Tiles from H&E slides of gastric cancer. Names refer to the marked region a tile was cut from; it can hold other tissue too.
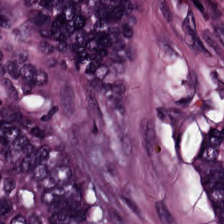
Tissue class: tumor epithelium.
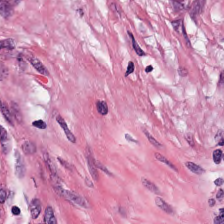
Tissue class: stroma.
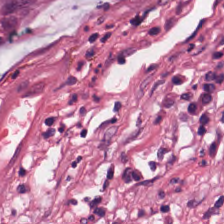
Tissue class: stroma.
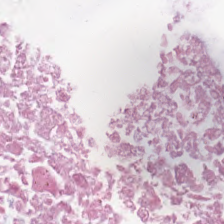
Tissue class: debris.
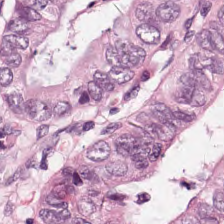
Tissue class: tumor epithelium.
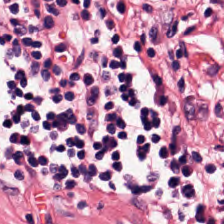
Tissue class: lymphocyte aggregate.